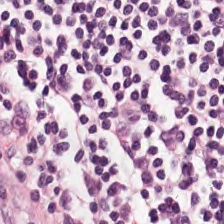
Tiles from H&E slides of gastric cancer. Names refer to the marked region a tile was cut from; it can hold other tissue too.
Tissue class: lymphocyte aggregate.
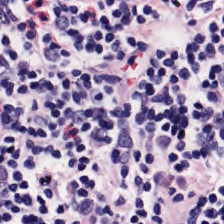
Tissue class: lymphocyte aggregate.
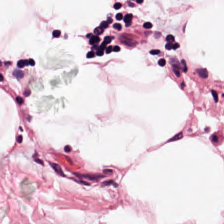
Tissue class: adipose tissue.
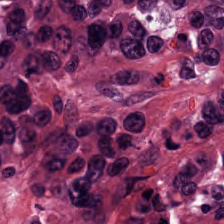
Tissue class: tumor epithelium.
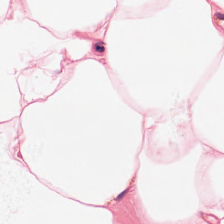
Tissue class: adipose tissue.
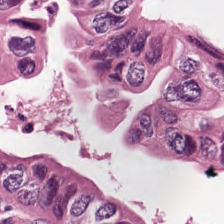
Tissue class: tumor epithelium.